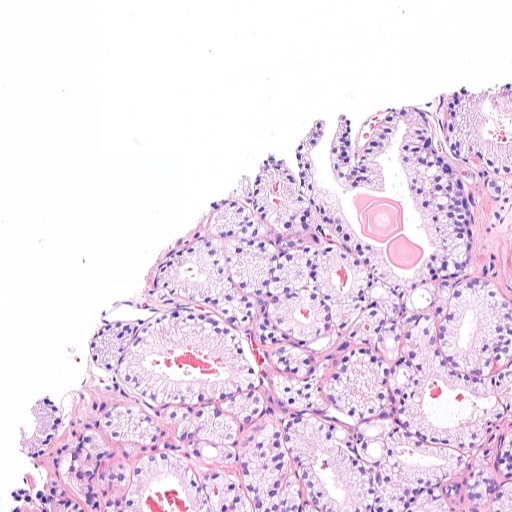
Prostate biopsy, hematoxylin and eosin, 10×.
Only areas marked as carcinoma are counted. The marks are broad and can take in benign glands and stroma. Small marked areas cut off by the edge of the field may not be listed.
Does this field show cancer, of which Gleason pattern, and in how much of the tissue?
Yes: prostatic adenocarcinoma, Gleason pattern 3.
Pattern 3 in about 75% of the tissue.